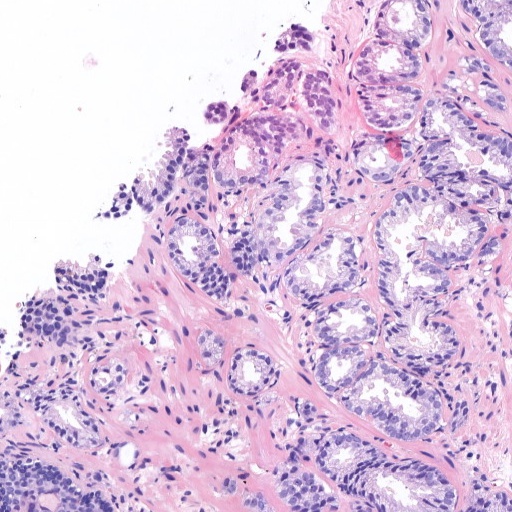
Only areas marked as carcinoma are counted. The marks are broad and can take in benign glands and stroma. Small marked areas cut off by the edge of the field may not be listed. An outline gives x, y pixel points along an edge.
Prostate needle biopsy, H&E, 10×.
Diagnosis: prostatic adenocarcinoma
Gleason pattern 3: about 80% of the tissue
Pattern 3:
(511, 0) (378, 0) (266, 66) (141, 230) (119, 348) (0, 376) (0, 442) (33, 427) (194, 511) (511, 511) (511, 486) (424, 450) (475, 413) (453, 311) (511, 221)